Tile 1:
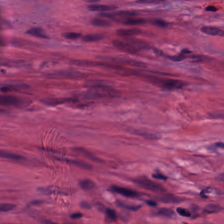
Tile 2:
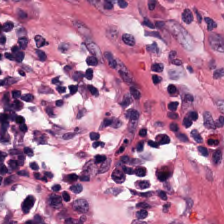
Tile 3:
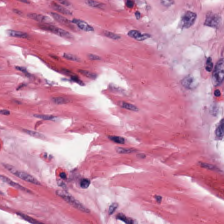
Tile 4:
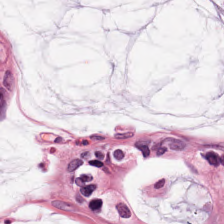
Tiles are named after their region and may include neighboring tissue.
H&E tiles of stomach tissue.
Tile 1: muscle.
Tile 2: lymphocyte aggregate.
Tile 3: muscle.
Tile 4: mucus.